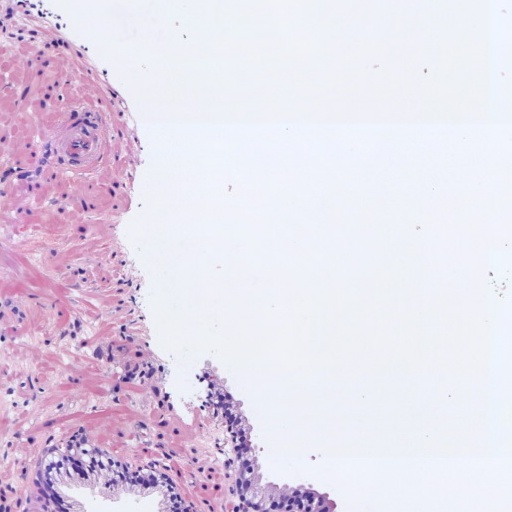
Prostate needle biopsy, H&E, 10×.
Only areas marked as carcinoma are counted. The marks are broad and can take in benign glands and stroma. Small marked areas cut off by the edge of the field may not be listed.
Benign prostatic tissue; no carcinoma.